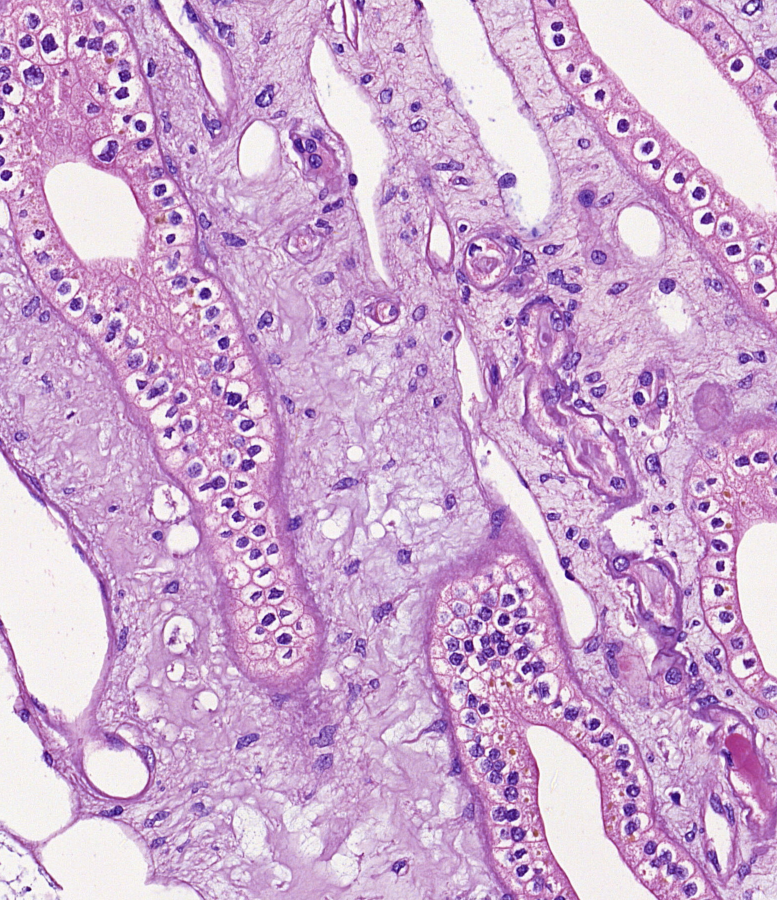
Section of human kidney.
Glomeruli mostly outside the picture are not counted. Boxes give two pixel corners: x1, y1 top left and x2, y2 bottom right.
This field holds no glomerulus.